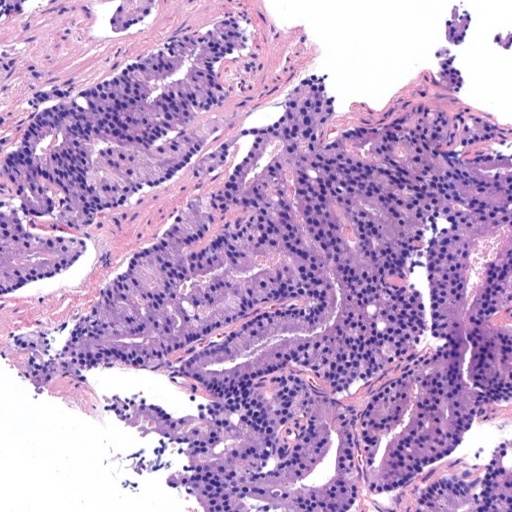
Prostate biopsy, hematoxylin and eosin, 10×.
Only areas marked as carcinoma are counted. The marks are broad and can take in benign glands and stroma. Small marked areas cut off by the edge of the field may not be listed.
Adenocarcinoma, Gleason pattern 4 in about 80% of the tissue.
Cribriform pattern: absent.